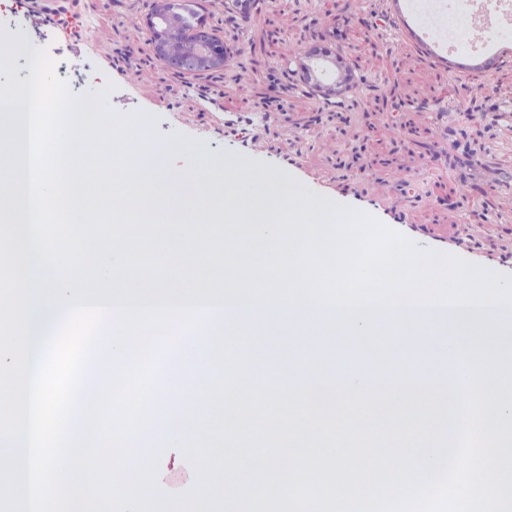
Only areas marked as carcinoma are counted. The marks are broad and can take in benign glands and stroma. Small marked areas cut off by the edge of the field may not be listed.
H&E section of a prostate core biopsy.
Adenocarcinoma of the prostate, Gleason pattern 3 in about 10% and pattern 4 in about 10% of the tissue.